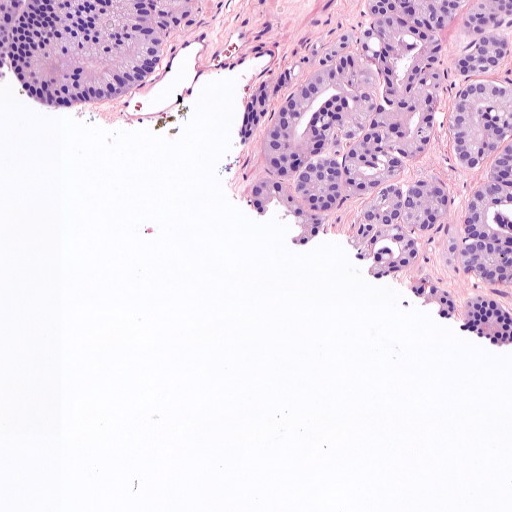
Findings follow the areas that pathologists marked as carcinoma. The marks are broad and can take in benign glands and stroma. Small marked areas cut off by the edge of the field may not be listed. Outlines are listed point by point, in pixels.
Prostate needle biopsy, H&E, 10×.
Adenocarcinoma of the prostate, Gleason pattern 4 in about 60% of the tissue.
Pattern 4:
0,76 14,73 56,112 111,106 150,80 208,0 0,0
511,0 357,0 358,27 323,41 311,72 261,128 258,156 270,177 312,201 326,226 351,235 368,268 393,280 422,253 417,237 457,202 440,171 407,175 405,165 427,142 450,84 505,57